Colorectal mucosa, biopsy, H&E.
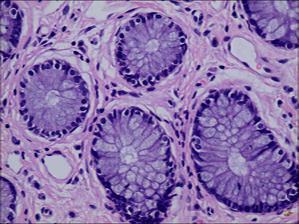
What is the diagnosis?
Benign colorectal glands without dysplasia.